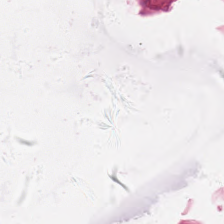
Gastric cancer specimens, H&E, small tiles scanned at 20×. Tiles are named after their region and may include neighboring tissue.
Region of mucus.